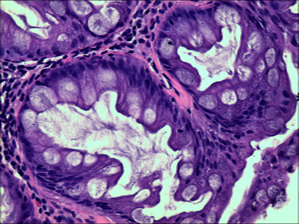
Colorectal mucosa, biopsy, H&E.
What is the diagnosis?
Serrated adenoma.